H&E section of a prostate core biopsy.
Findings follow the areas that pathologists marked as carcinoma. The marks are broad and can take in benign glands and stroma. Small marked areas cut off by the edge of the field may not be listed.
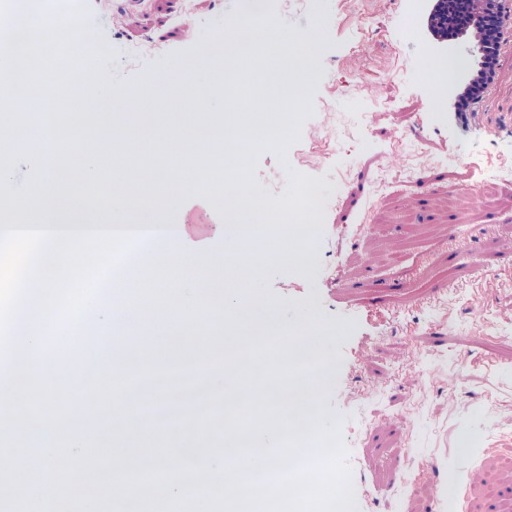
Benign prostatic tissue; no carcinoma.